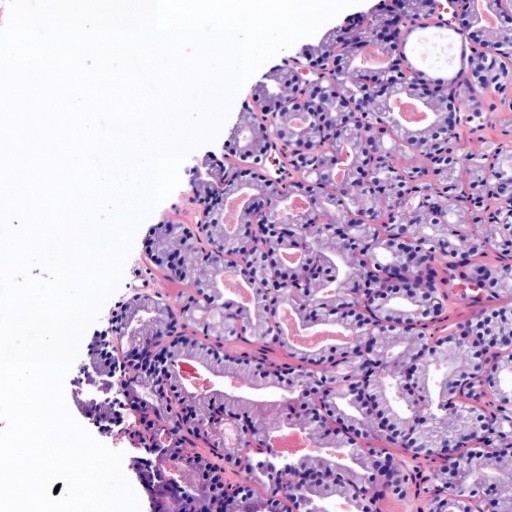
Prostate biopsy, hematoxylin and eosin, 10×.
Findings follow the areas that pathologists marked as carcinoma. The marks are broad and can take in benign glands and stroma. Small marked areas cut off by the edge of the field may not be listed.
Diagnosis: adenocarcinoma of the prostate
Gleason pattern 4: nearly all of the tissue